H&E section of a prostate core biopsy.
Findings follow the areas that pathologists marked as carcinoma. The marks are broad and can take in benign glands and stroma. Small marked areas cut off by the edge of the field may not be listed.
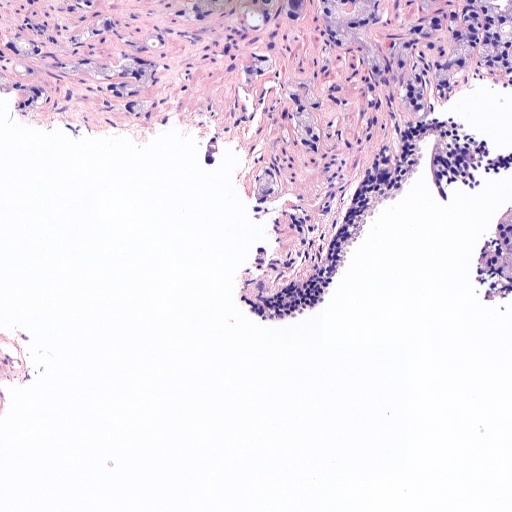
Diagnosis: prostatic adenocarcinoma
Gleason pattern 4: about 10% of the tissue
Cribriform pattern: absent.